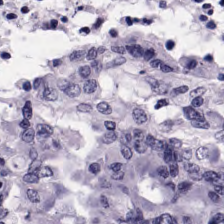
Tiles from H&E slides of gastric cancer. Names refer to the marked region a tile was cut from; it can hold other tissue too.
Tissue type: tumor epithelium.
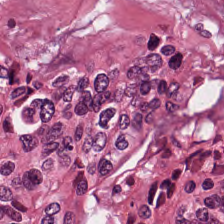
Tissue type: tumor epithelium.
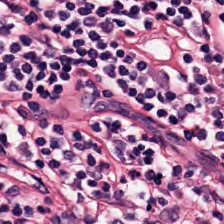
Tissue type: lymphocyte aggregate.
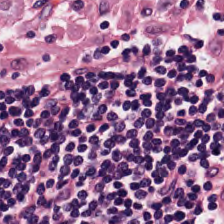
Tissue type: lymphocyte aggregate.